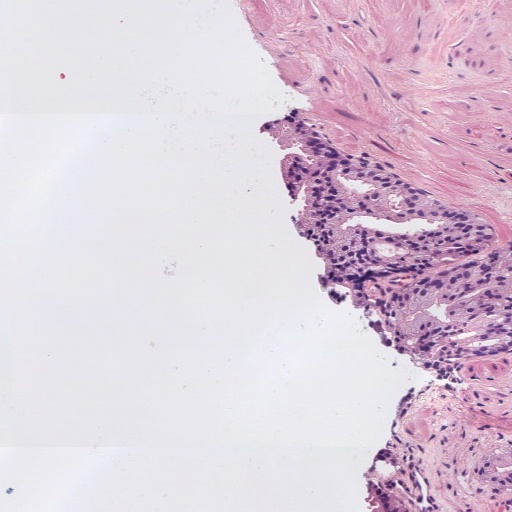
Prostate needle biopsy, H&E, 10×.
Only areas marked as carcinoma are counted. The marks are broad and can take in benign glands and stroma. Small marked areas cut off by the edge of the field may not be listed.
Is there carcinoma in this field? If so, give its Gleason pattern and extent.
Yes: prostatic adenocarcinoma, Gleason pattern 4.
Pattern 4 in about 35% of the tissue.
There is a cribriform component.